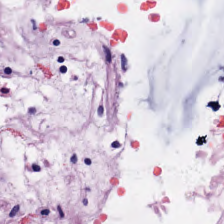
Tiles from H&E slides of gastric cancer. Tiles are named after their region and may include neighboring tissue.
Tissue type: mucus.
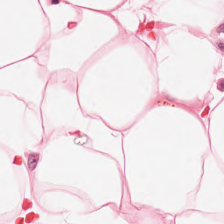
Tissue type: adipose tissue.
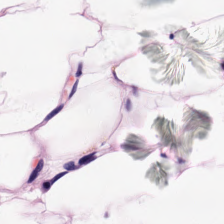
Tissue type: adipose tissue.
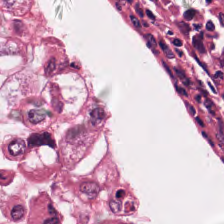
Tissue type: tumor epithelium.
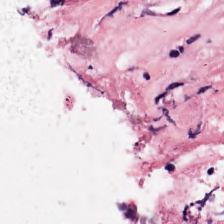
Tissue type: mucus.
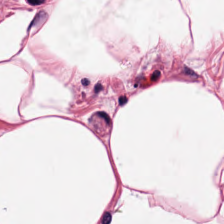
Tissue type: adipose tissue.
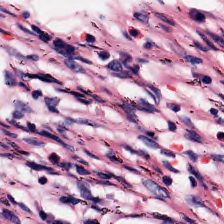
Tissue type: stroma.
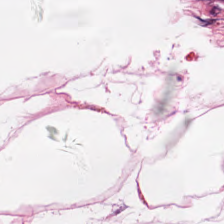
Tissue type: adipose tissue.